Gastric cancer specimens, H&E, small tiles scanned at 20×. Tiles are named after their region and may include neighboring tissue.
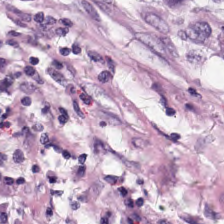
Region of stroma.
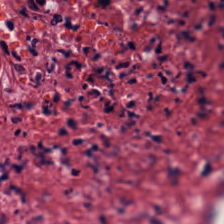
Region of debris.
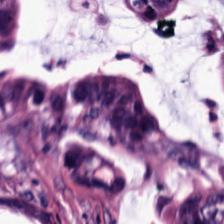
Region of tumor epithelium.
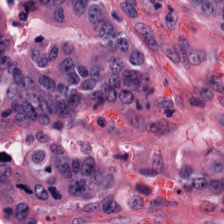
Region of tumor epithelium.